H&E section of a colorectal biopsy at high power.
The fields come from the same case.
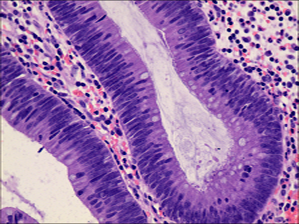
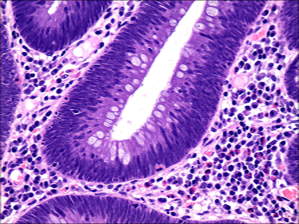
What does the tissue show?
Low-grade dysplasia (intraepithelial neoplasia).